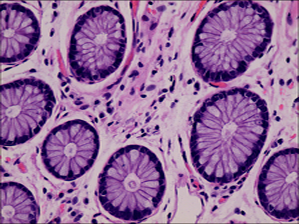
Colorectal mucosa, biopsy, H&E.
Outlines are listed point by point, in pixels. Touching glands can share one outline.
Impression: normal colorectal mucosa.
Glands:
18,3 0,4 1,62 20,60 35,48 37,20 29,9
43,81 25,79 0,85 0,144 25,141 50,115 55,97
0,183 0,223 35,223 36,203 30,191 19,183
83,120 68,121 57,126 43,142 42,158 46,168 59,178 74,179 90,167 97,153 96,131
109,6 95,7 81,15 72,31 70,64 83,77 104,77 118,66 123,55 123,18
128,145 111,156 100,174 99,199 116,217 140,220 160,200 164,176 152,152 143,146
247,86 215,94 195,113 193,164 209,181 235,180 250,169 262,146 267,109
263,7 251,0 222,0 207,13 192,47 192,59 205,81 232,79 262,54 272,27
298,148 275,153 259,176 261,204 278,218 298,216